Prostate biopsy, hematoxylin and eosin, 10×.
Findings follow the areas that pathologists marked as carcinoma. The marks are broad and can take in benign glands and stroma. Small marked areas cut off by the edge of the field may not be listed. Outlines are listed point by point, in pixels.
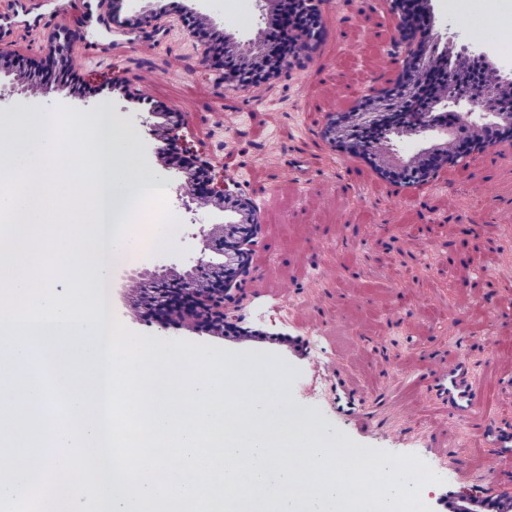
Benign prostatic tissue; no carcinoma.